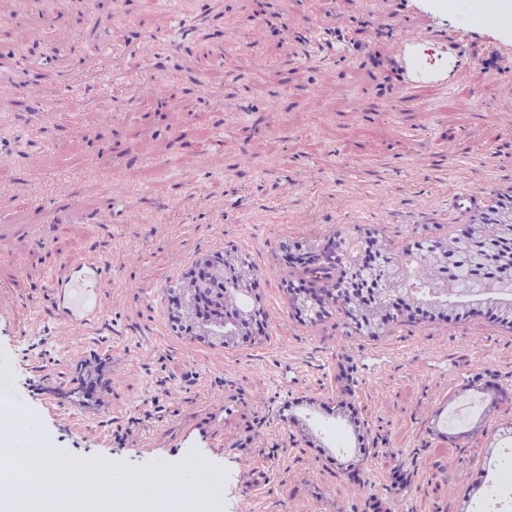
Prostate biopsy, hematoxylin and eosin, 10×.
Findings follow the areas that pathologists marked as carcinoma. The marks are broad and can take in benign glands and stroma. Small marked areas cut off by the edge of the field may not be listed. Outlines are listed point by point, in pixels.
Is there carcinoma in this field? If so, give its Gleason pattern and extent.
Yes: adenocarcinoma, Gleason patterns 3 and 4.
Pattern 3 in about 15% and pattern 4 in under 5% of the tissue.
Pattern 3:
269,403 269,417 288,443 341,485 351,485 365,471 370,444 380,443 358,403 320,400 301,393 287,393
511,195 423,239 394,238 367,219 312,234 280,234 273,248 286,272 282,305 288,317 316,333 336,311 346,329 367,341 393,325 448,322 483,325 511,338
503,382 468,382 459,386 440,402 421,435 436,446 450,446 468,441 487,428 490,430 474,456 467,484 461,488 455,511 473,511 476,495 495,484 497,456 511,455 511,422 503,421 511,407 511,389
Pattern 4:
225,244 186,261 167,279 167,323 178,344 244,353 272,341 271,310 257,258 236,244